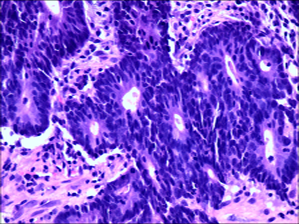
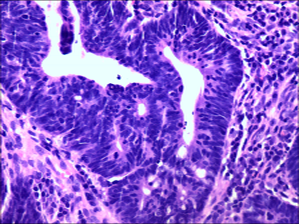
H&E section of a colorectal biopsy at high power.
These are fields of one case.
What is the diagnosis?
Adenocarcinoma.